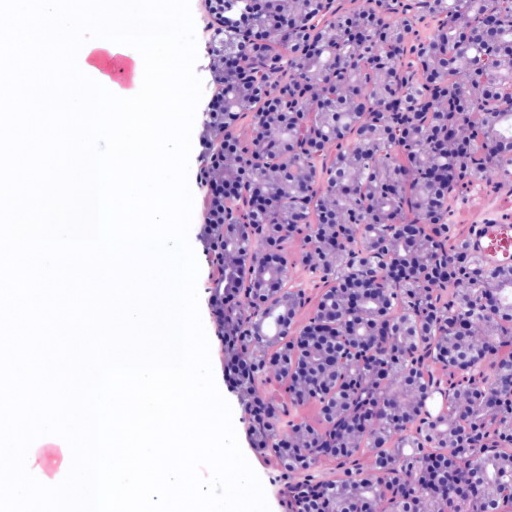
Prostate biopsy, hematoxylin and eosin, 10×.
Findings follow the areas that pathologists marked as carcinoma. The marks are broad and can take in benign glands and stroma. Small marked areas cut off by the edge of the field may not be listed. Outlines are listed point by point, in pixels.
Diagnosis: adenocarcinoma of the prostate
Gleason pattern 4: nearly all of the tissue
Cribriform pattern: absent.
Pattern 4:
217,0 224,297 288,511 511,511 511,0